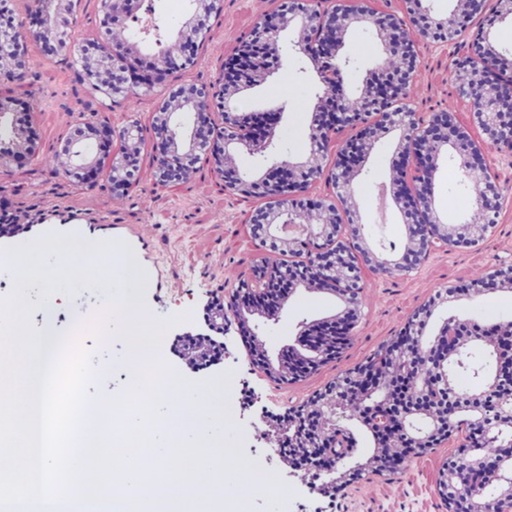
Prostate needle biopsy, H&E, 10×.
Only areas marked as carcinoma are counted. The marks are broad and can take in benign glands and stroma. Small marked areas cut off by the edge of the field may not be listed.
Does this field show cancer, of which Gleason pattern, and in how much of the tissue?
Yes: adenocarcinoma, Gleason patterns 3 and 4.
Pattern 3 in about 55% and pattern 4 in about 20% of the tissue.